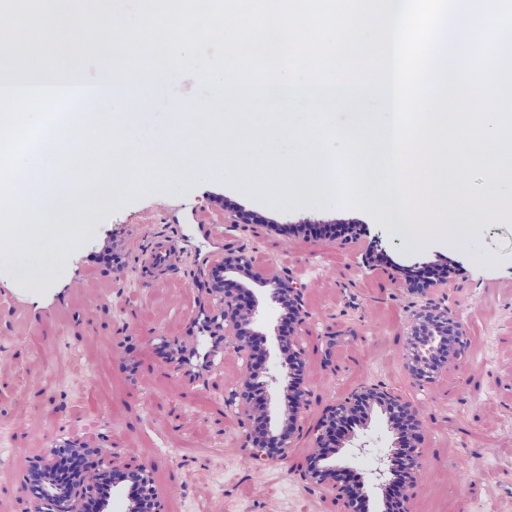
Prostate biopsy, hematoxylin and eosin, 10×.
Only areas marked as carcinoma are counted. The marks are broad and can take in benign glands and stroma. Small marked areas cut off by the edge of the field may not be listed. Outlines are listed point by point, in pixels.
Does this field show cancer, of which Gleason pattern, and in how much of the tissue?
No carcinoma. Benign prostate.